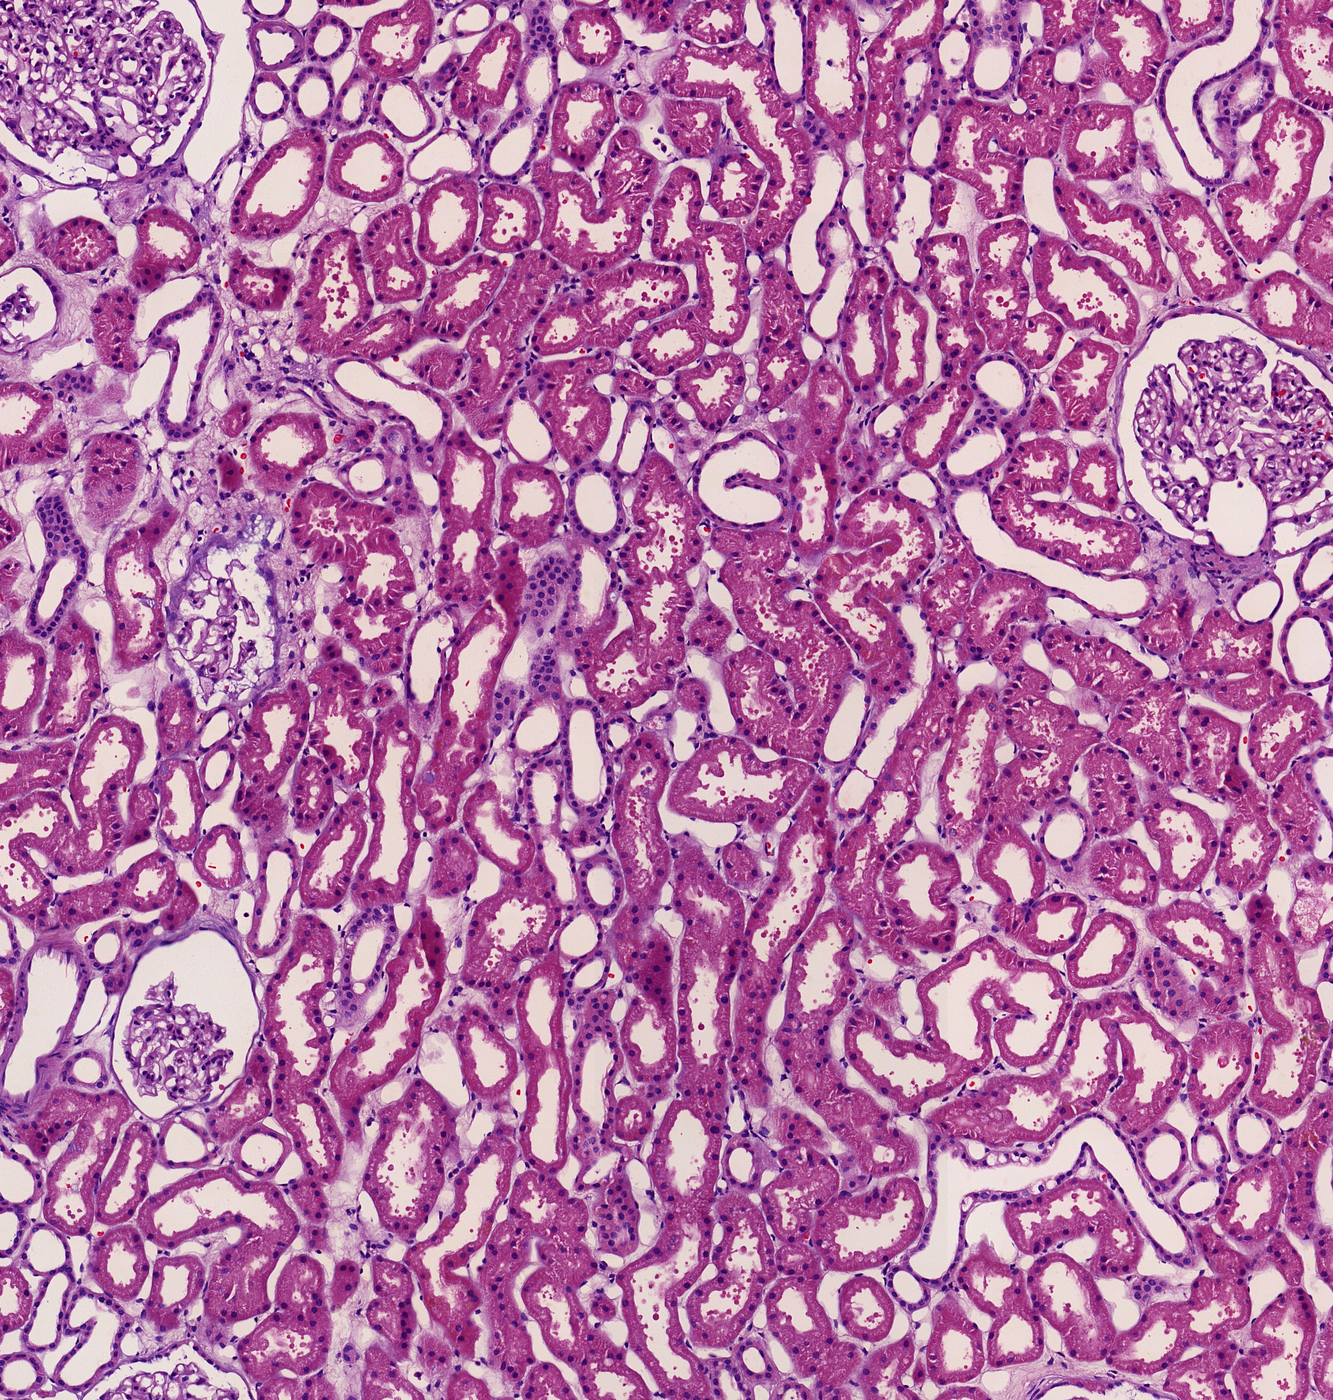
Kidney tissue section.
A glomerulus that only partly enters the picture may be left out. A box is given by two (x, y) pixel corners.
Normal glomerulus: (0, 0)-(214, 192) (cut by the edge)
Normal glomerulus: (105, 920)-(260, 1144)
Normal glomerulus: (1110, 310)-(1332, 564) (cut by the edge)
3 glomeruli, none sclerosed.